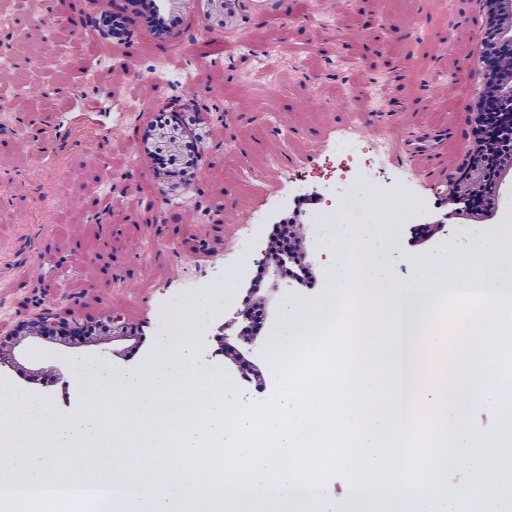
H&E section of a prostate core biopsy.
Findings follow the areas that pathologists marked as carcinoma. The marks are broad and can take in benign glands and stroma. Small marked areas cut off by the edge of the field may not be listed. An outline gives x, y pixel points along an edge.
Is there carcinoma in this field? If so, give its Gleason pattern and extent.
No carcinoma. Benign prostate.